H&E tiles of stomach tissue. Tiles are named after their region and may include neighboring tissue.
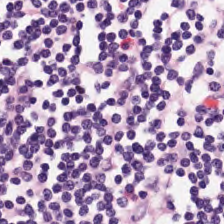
Tissue class: lymphocyte aggregate.